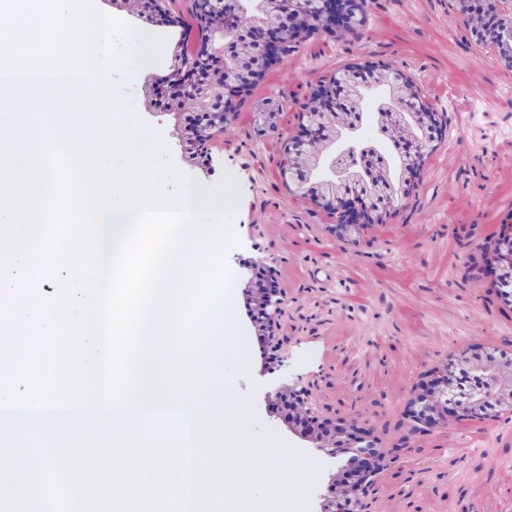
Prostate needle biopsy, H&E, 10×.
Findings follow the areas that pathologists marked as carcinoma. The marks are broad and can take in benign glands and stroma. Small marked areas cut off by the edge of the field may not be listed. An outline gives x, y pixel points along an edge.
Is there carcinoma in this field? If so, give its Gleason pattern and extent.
Yes: adenocarcinoma, Gleason pattern 3.
Pattern 3 in under 5% of the tissue.
Pattern 3:
443,0 445,18 453,31 490,40 494,51 508,56 511,61 511,0